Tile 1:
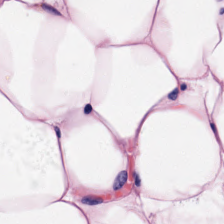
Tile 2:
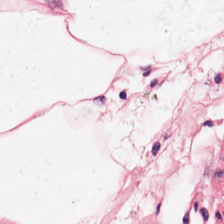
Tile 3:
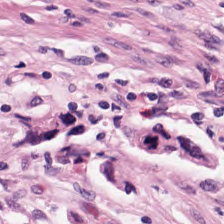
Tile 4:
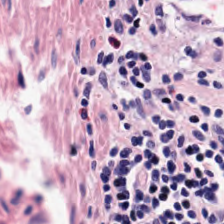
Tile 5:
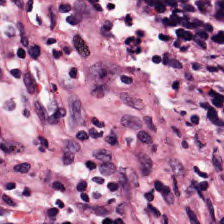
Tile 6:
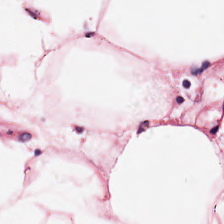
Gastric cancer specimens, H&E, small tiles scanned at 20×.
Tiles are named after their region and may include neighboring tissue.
Tile 1: adipose tissue.
Tile 2: adipose tissue.
Tile 3: stroma.
Tile 4: lymphocyte aggregate.
Tile 5: stroma.
Tile 6: adipose tissue.